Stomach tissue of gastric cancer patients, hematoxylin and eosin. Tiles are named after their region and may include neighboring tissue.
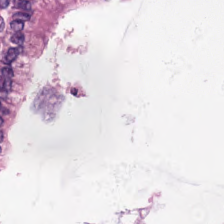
Tissue class: mucin.
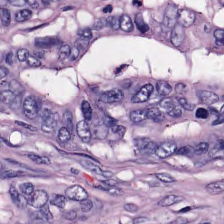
Tissue class: tumor epithelium.
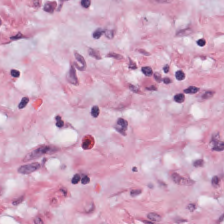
Tissue class: stroma.
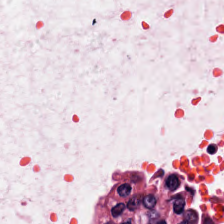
Tissue class: mucin.